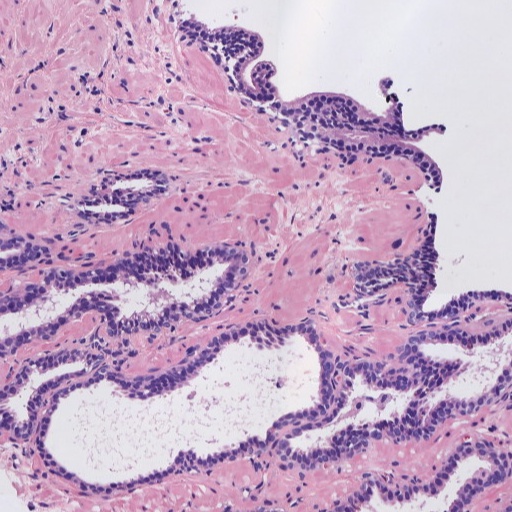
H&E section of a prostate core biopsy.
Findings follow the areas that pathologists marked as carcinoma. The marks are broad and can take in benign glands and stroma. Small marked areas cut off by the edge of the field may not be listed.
No carcinoma. Benign prostate.